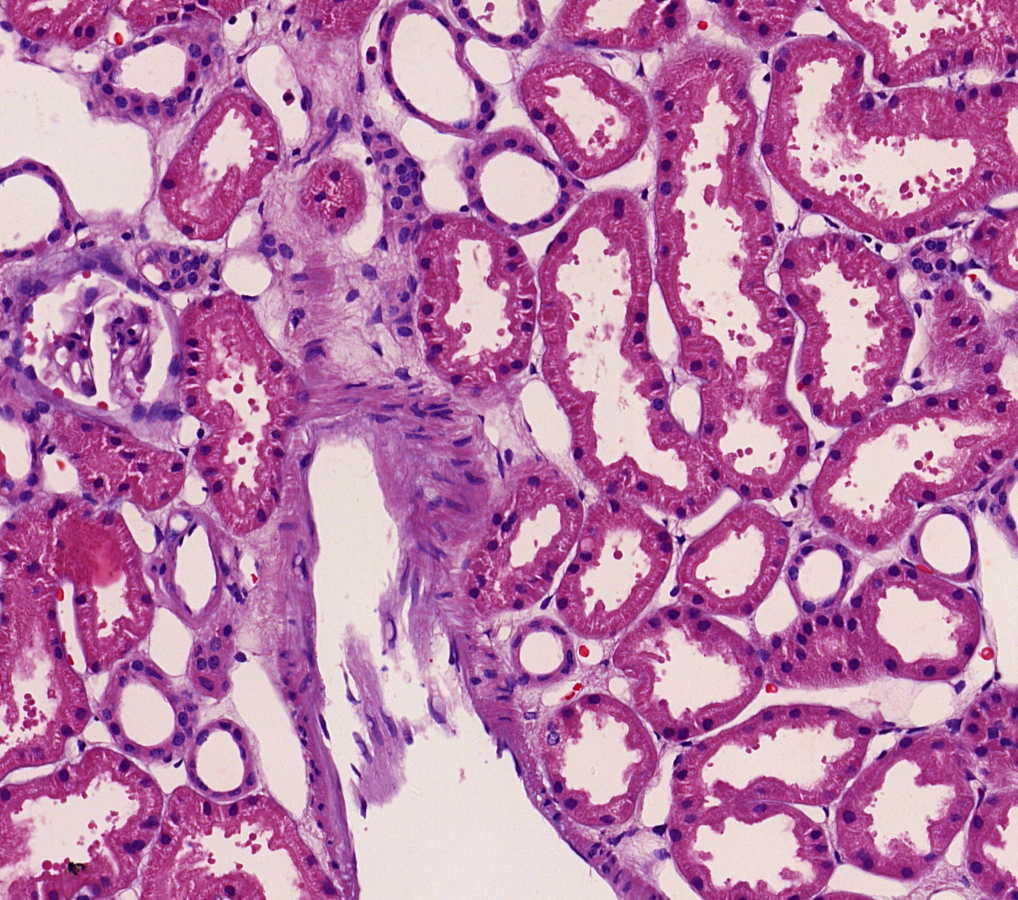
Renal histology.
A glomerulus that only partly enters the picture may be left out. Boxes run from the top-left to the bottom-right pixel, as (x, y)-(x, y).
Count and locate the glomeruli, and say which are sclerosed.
No glomeruli in this field.